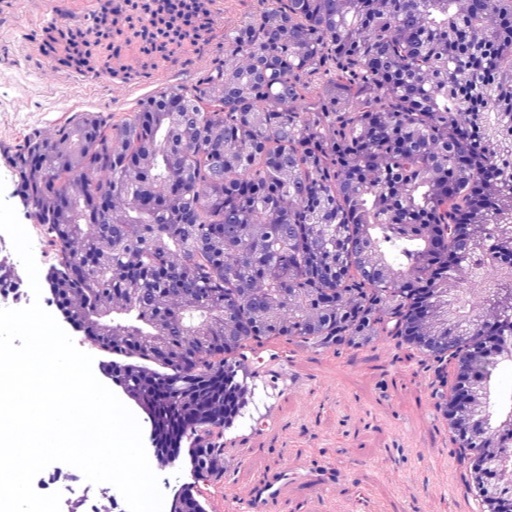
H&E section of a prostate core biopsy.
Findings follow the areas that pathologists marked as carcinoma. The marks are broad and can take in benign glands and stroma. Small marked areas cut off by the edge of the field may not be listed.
Diagnosis: prostatic adenocarcinoma
Gleason pattern 4: about 60% of the tissue